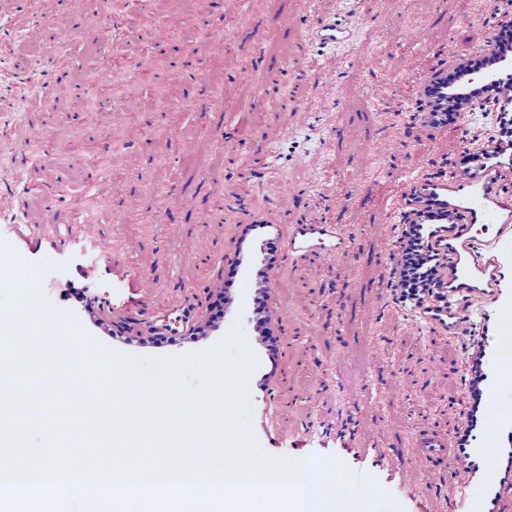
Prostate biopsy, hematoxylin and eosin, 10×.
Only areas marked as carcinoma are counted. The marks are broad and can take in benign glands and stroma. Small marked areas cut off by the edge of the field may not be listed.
No carcinoma. Benign prostate.